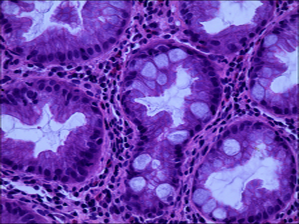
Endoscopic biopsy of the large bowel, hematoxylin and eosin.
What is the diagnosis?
Serrated adenoma.